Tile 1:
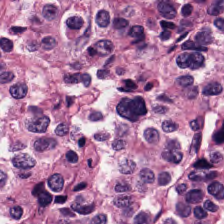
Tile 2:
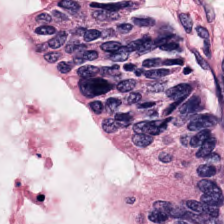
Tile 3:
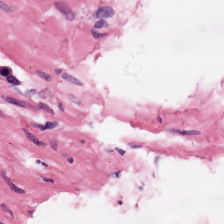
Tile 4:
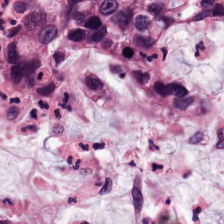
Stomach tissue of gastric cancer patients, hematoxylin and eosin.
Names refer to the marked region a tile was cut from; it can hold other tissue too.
Tile 1: tumor epithelium.
Tile 2: tumor epithelium.
Tile 3: smooth muscle.
Tile 4: tumor epithelium.